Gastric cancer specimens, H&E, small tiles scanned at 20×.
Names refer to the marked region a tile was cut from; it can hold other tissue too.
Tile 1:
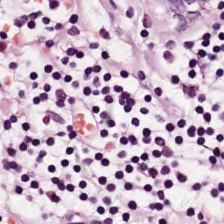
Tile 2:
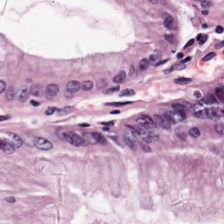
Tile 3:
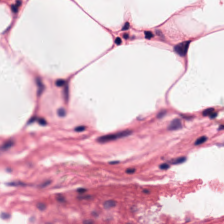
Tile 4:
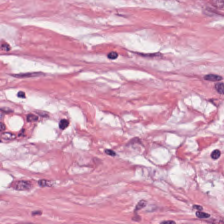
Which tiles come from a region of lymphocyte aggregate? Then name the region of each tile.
Tile 1.
Tile 1: lymphocyte aggregate.
Tile 2: normal mucosa.
Tile 3: adipose tissue.
Tile 4: stroma.